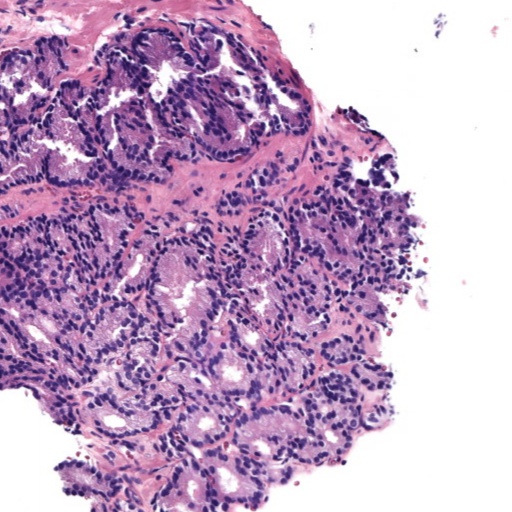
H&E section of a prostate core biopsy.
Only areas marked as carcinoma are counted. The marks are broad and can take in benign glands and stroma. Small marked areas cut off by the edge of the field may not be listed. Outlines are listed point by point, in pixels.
Diagnosis: adenocarcinoma
Gleason pattern 4: about 75% of the tissue
Pattern 4:
402,202 329,181 229,226 218,252 213,223 135,235 137,216 108,205 0,223 0,381 39,382 67,431 159,438 162,481 114,511 256,504 270,475 334,461 390,416 383,368 326,330 349,310 381,322 372,291 395,284
305,133 263,73 278,83 242,36 213,22 197,23 180,36 165,25 137,26 129,49 111,46 102,53 101,72 84,89 66,67 69,45 62,38 39,38 31,50 0,52 0,196 36,186 83,191 116,182 167,188 176,177 172,162 192,169 205,163 232,167 274,140 301,140